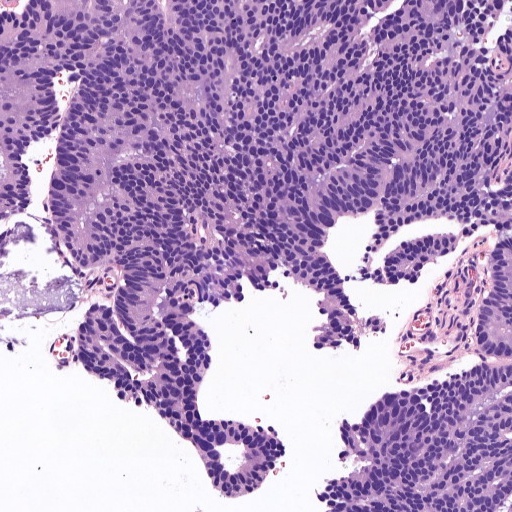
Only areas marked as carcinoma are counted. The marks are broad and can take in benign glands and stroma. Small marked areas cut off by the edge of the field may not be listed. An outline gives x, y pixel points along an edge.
H&E section of a prostate core biopsy.
Adenocarcinoma, Gleason pattern 4 in about 55% of the tissue.
Cribriform glands are present.
Pattern 4:
(0, 19) (0, 227) (28, 211) (22, 157) (55, 128) (43, 220) (74, 268) (144, 246) (168, 282) (259, 289) (337, 222) (481, 192) (511, 152) (511, 54) (436, 29) (450, 0) (92, 0) (57, 123) (53, 72) (89, 0)